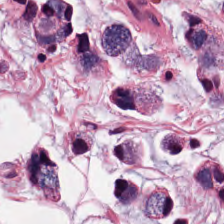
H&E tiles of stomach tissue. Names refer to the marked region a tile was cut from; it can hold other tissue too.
Tissue class: tumor epithelium.
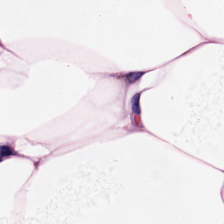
Tissue class: adipose tissue.
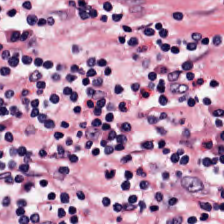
Tissue class: lymphocyte aggregate.
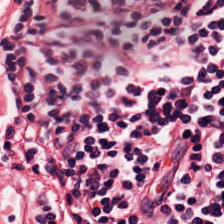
Tissue class: lymphocyte aggregate.
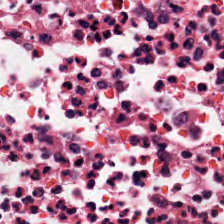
Tissue class: debris.
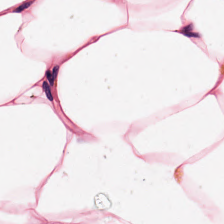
Tissue class: adipose tissue.
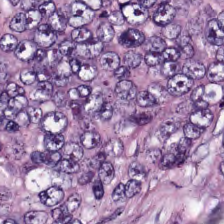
Tissue class: tumor epithelium.
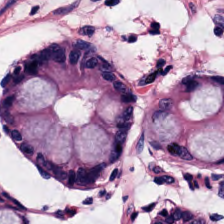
Tissue class: normal mucosa.